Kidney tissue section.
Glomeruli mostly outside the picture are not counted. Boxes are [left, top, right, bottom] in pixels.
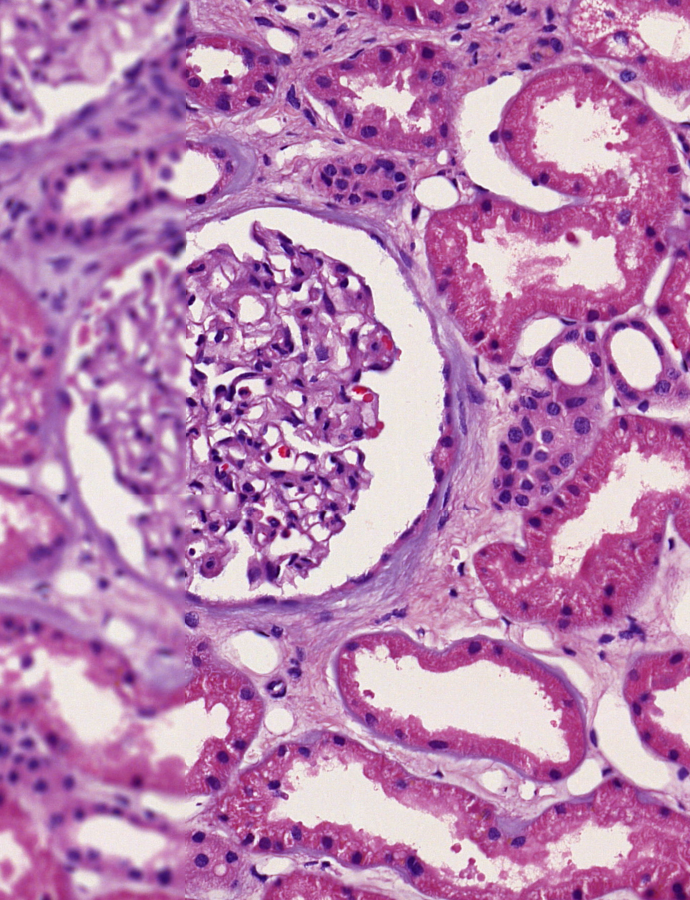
One normal glomerulus.
Normal:
- [59, 188, 473, 610]